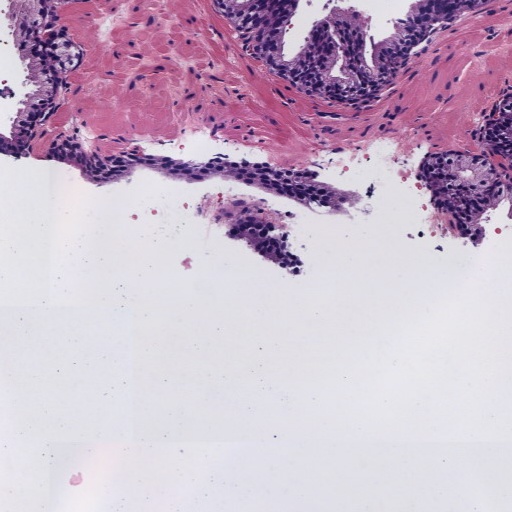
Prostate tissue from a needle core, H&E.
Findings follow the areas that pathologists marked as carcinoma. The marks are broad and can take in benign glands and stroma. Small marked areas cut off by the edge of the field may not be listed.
No carcinoma. Benign prostate.